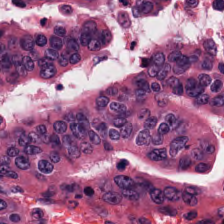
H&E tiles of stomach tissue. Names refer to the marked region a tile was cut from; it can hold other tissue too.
Region of tumor epithelium.
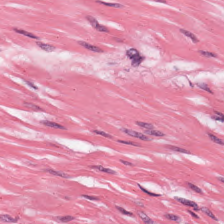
Region of smooth muscle.